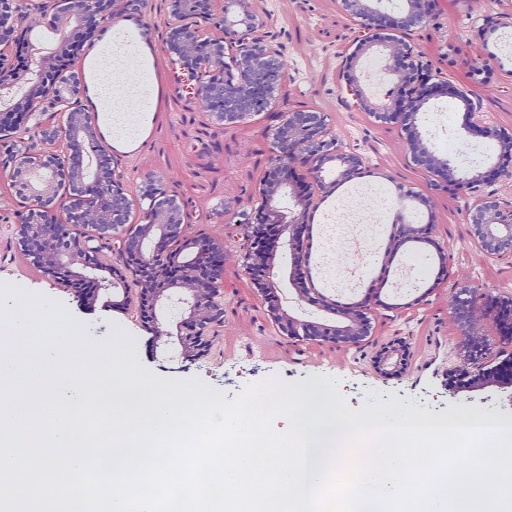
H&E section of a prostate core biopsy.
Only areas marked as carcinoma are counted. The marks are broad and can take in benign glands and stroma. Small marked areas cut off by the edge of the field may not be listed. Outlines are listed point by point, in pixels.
Adenocarcinoma of the prostate, Gleason pattern 3 in nearly all of the tissue.
Pattern 3:
0,0 0,276 146,351 511,395 511,0